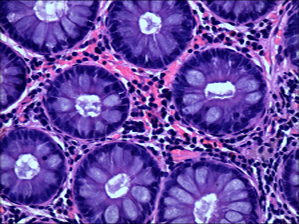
Colorectal biopsy, H&E, 400×.
The tissue shows bland colorectal crypts without dysplasia.